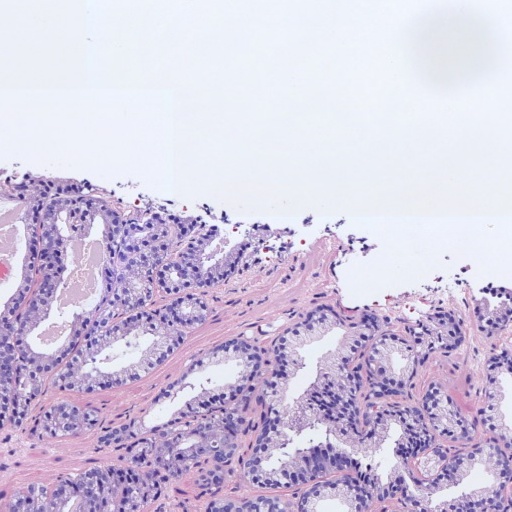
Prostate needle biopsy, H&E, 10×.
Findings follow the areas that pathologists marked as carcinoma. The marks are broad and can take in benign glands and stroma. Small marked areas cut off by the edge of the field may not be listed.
Prostatic adenocarcinoma, Gleason pattern 3 in nearly all of the tissue.